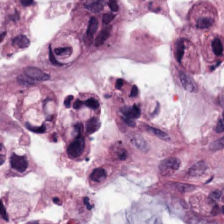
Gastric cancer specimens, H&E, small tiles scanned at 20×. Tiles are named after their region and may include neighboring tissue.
Tissue class: tumor epithelium.
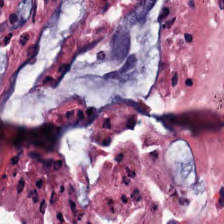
Tissue class: mucin.